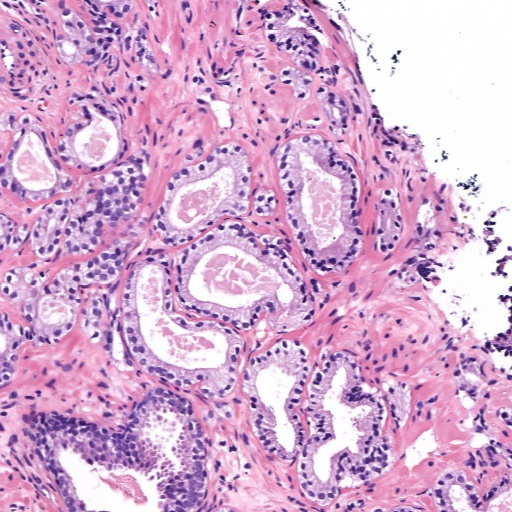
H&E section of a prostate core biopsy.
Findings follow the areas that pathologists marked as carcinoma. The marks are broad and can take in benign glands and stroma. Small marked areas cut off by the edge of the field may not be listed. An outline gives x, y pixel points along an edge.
Adenocarcinoma of the prostate, Gleason pattern 3 in about 35% of the tissue.
Pattern 3:
98,87 85,86 66,94 68,115 57,133 32,116 16,115 7,106 1,109 0,131 8,138 8,151 0,159 0,191 19,199 21,206 11,214 0,211 0,257 28,239 30,227 24,221 30,210 107,169 97,171 121,125 125,133 126,116 115,99
336,84 316,91 324,123 272,148 279,221 256,220 251,152 235,139 222,141 157,190 147,220 156,249 131,265 117,299 121,348 132,366 170,389 238,393 258,443 292,462 303,495 320,509 350,490 381,484 403,450 383,387 347,347 312,346 305,336 324,281 344,278 366,255 379,259 398,247 389,252 396,192 402,204 402,192 391,182 367,186 356,158 340,148 353,110
430,494 429,511 511,511 511,473 498,479 484,493 471,477 457,468 447,468 436,480